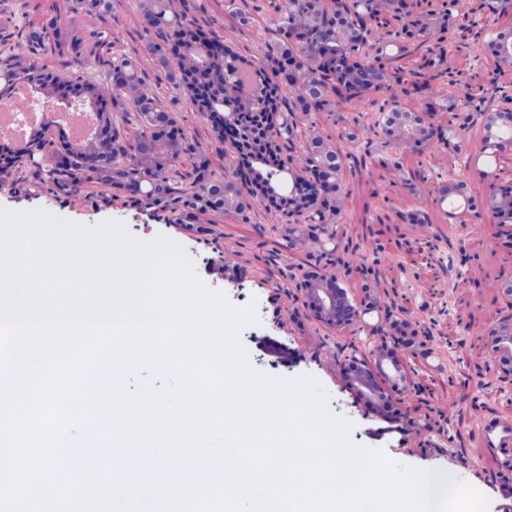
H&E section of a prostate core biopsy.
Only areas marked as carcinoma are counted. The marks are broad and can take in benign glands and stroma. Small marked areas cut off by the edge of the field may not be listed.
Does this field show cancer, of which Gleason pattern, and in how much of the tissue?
Yes: adenocarcinoma, Gleason pattern 4.
Pattern 4 in nearly all of the tissue.
Cribriform pattern: absent.